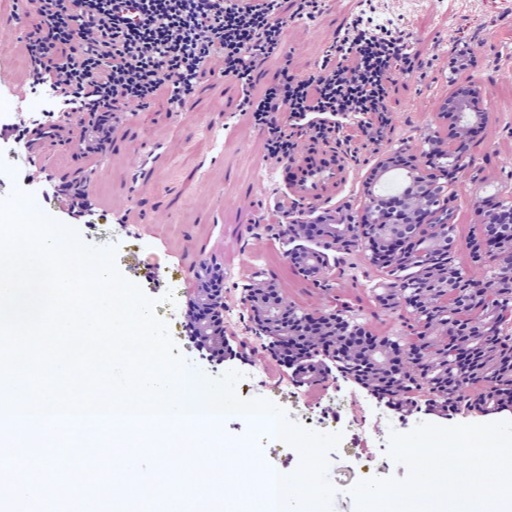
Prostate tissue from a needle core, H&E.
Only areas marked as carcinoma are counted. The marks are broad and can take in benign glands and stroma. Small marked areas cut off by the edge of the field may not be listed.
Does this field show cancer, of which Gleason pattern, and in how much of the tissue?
Yes: adenocarcinoma, Gleason pattern 4.
Pattern 4 in about 30% of the tissue.